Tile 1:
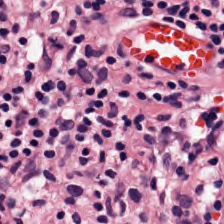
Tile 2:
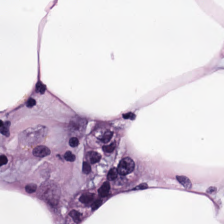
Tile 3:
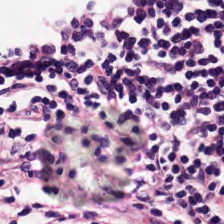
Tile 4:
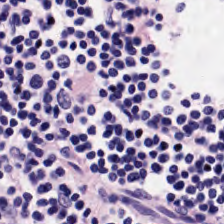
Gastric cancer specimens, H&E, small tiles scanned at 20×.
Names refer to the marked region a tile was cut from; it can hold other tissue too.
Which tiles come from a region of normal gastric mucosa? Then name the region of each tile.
None of them.
Tile 1: lymphocyte aggregate.
Tile 2: adipose tissue.
Tile 3: lymphocyte aggregate.
Tile 4: lymphocyte aggregate.